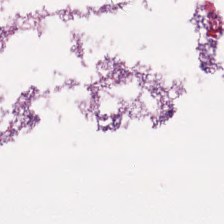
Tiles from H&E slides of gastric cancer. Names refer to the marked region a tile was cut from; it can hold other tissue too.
Mucin.
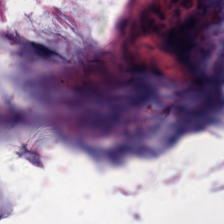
Mucin.
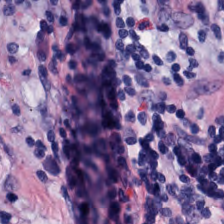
Lymphocyte aggregate.
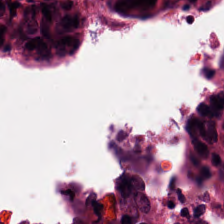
Debris.